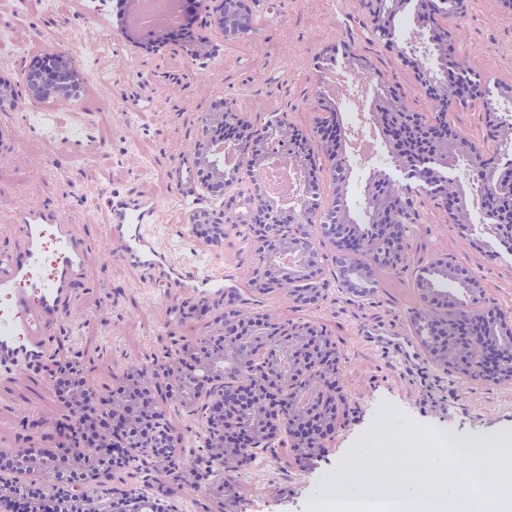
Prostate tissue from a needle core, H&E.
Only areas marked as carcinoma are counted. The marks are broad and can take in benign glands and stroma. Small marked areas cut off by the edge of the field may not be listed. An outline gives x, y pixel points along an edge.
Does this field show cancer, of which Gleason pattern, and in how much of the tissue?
Yes: adenocarcinoma of the prostate, Gleason pattern 3.
Pattern 3 in nearly all of the tissue.
Pattern 3:
0,20 0,511 275,511 357,399 511,415 511,0